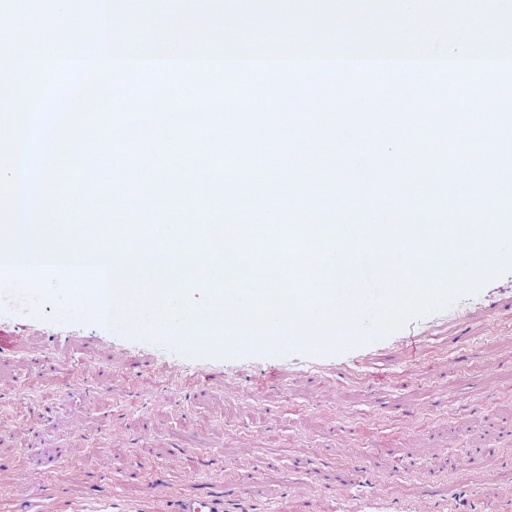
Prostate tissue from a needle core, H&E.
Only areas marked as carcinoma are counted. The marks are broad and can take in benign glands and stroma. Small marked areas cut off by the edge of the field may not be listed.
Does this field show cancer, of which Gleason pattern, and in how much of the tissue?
No carcinoma. Benign prostate.